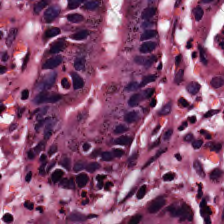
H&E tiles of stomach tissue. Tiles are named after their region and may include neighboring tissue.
Tissue class: tumor epithelium.